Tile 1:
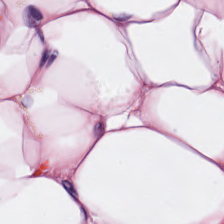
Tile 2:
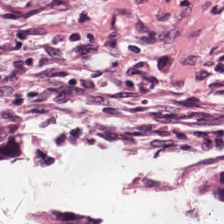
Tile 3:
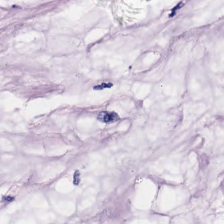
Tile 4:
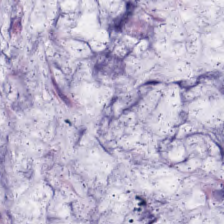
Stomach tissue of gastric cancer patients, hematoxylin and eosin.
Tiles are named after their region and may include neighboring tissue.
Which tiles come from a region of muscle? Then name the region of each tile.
None of them.
Tile 1: adipose tissue.
Tile 2: stroma.
Tile 3: mucus.
Tile 4: mucus.